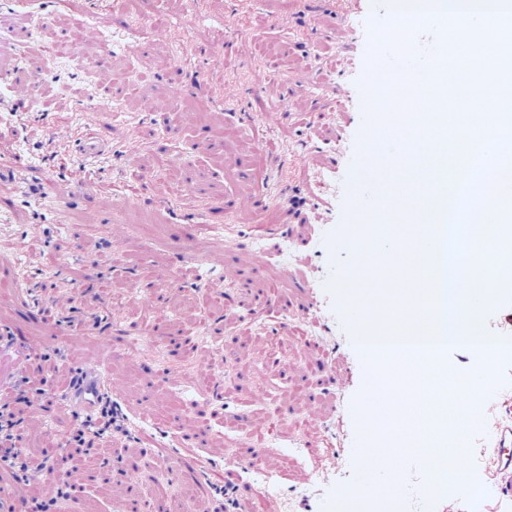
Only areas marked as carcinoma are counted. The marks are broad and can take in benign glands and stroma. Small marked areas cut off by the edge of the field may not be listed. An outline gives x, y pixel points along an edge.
Prostate tissue from a needle core, H&E.
Benign prostatic tissue; no carcinoma.